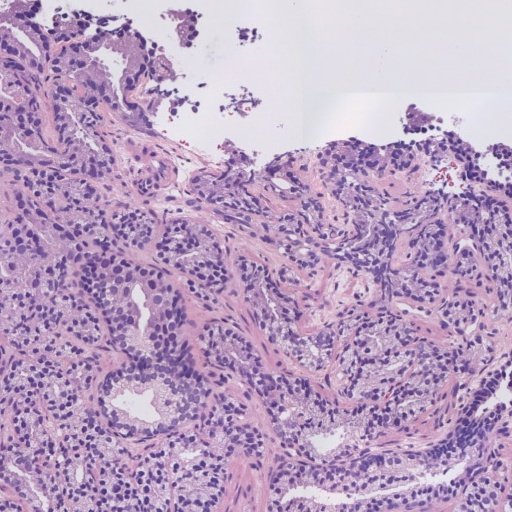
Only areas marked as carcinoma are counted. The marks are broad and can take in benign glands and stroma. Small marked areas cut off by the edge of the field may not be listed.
Prostate biopsy, hematoxylin and eosin, 10×.
Prostatic adenocarcinoma, Gleason pattern 4 in nearly all of the tissue.